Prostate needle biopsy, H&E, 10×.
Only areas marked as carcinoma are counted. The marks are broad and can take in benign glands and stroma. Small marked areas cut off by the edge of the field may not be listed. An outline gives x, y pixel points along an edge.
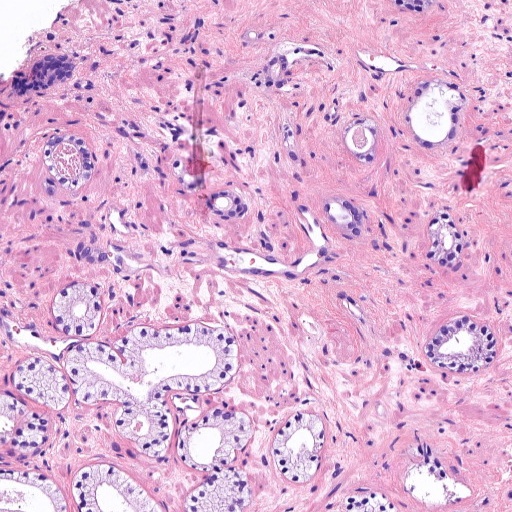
Diagnosis: adenocarcinoma
Gleason pattern 3: about 25% of the tissue
Pattern 3:
(0, 393) (0, 457) (12, 462) (0, 470) (0, 511) (26, 511) (28, 491) (44, 496) (50, 511) (105, 511) (101, 490) (113, 490) (125, 511) (245, 511) (311, 483) (321, 464) (324, 424) (309, 409) (293, 409) (263, 436) (249, 416) (221, 407) (175, 426) (168, 397) (203, 396) (237, 371) (230, 334) (168, 322) (93, 342) (103, 298) (83, 283) (50, 300) (50, 322) (68, 341) (61, 352) (14, 360) (10, 391)
(61, 131) (53, 134) (44, 145) (43, 161) (48, 173) (55, 178) (61, 189) (66, 192) (77, 192) (93, 175) (90, 146) (84, 137) (71, 134) (69, 131)
(346, 121) (340, 128) (340, 135) (348, 157) (355, 164) (365, 165) (375, 159) (379, 125) (368, 117)
(434, 77) (421, 78) (410, 87) (404, 112) (403, 128) (421, 151) (441, 148) (451, 140) (455, 142) (460, 127) (460, 112) (468, 100) (463, 90)
(424, 338) (422, 352) (425, 362) (450, 373) (474, 375) (489, 371) (488, 367) (498, 356) (495, 334) (468, 314) (450, 314)
(439, 210) (426, 223) (426, 235) (429, 245) (424, 256) (429, 263) (438, 266) (440, 269) (448, 270) (457, 263) (463, 243) (452, 216) (447, 211)